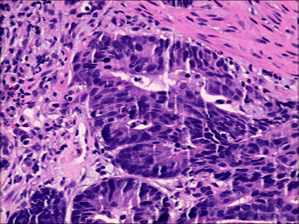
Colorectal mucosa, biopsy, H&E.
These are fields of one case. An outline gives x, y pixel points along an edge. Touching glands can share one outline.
Tumor in the picture above:
62,192 54,188 43,188 36,191 31,197 30,208 15,212 8,223 63,223
79,42 70,84 86,85 119,170 208,173 232,188 177,223 298,223 297,101 265,99 239,68 185,42 102,32
74,198 72,223 167,221 167,196 144,183 136,183 132,178 104,180
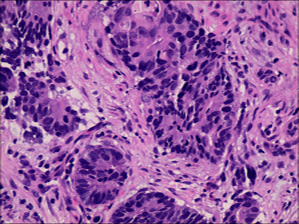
Tumor in the picture above:
0,0 0,104 6,117 63,136 84,116 85,97 68,86 54,58 58,26 50,0
120,148 87,145 81,153 75,154 70,174 72,186 87,204 96,204 116,195 117,183 123,181 127,174 127,167 123,163 124,152
114,0 103,13 107,45 154,97 148,120 158,137 191,157 221,159 240,132 247,64 204,38 187,0
112,216 113,223 207,223 195,210 161,193 136,193
Diagnosis: adenocarcinoma.